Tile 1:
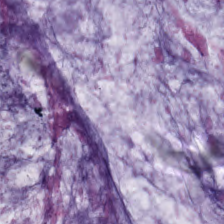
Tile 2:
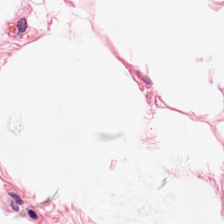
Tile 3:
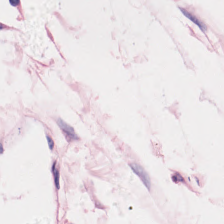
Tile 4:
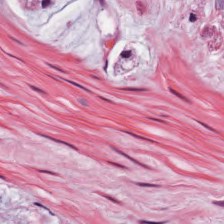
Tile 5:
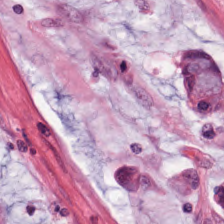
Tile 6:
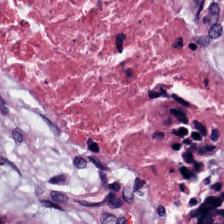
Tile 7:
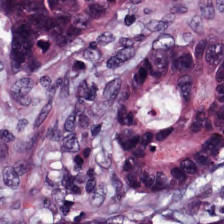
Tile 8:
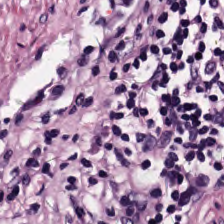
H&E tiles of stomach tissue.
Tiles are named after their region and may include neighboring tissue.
Tile 1: mucus.
Tile 2: adipose tissue.
Tile 3: mucus.
Tile 4: muscle.
Tile 5: mucus.
Tile 6: debris.
Tile 7: tumor epithelium.
Tile 8: lymphocyte aggregate.